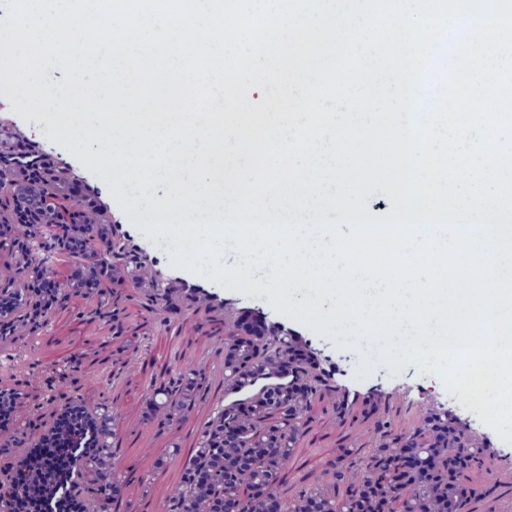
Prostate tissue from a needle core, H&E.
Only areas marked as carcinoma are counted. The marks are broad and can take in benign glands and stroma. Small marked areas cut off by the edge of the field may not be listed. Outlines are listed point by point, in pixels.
Diagnosis: adenocarcinoma of the prostate
Gleason pattern 5: about 25% of the tissue
Pattern 5:
205,368 197,368 167,421 142,447 131,452 125,449 122,426 114,414 114,407 105,406 100,418 105,440 100,483 104,511 148,511 153,493 165,476 179,464 179,453 185,444 185,439 180,438 191,430 203,411 208,387
326,401 307,389 253,406 219,426 213,424 175,511 279,511 283,497 277,486 325,414
489,490 439,471 435,462 452,441 455,430 434,422 418,428 405,444 373,464 353,483 309,497 294,511 460,511 480,502